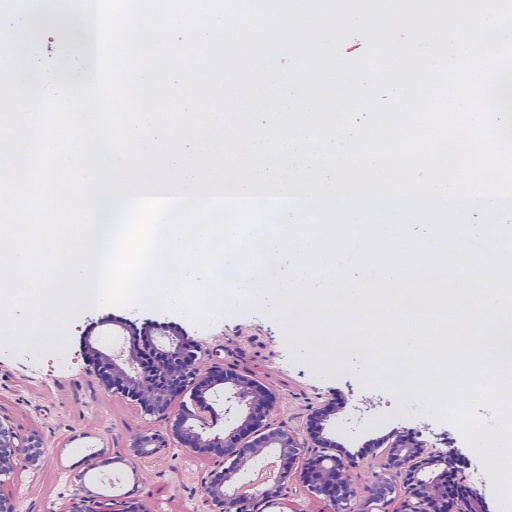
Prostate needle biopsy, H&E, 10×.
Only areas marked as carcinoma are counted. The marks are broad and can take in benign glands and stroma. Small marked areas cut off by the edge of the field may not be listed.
Diagnosis: adenocarcinoma
Gleason pattern 3: about 70% of the tissue